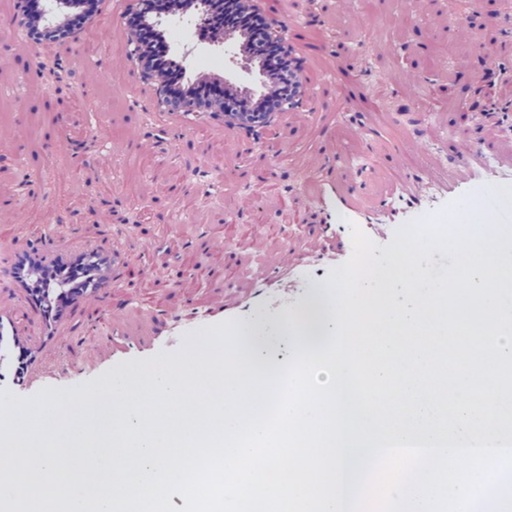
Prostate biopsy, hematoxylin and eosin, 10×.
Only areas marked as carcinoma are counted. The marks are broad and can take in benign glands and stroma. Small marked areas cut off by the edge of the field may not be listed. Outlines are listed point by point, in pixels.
No carcinoma. Benign prostate.